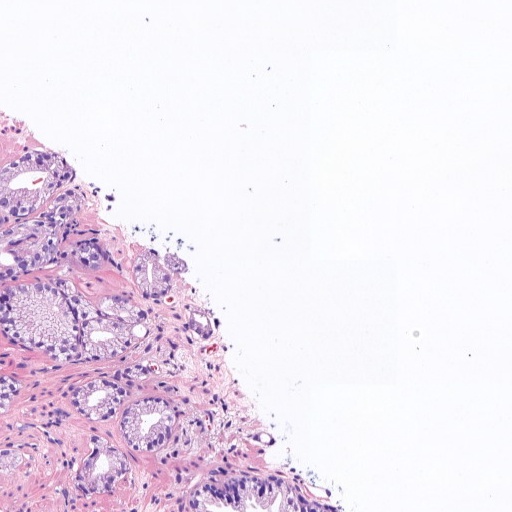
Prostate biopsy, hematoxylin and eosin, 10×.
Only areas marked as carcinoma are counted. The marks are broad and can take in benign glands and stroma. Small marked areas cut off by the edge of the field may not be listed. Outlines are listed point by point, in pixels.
Prostatic adenocarcinoma, Gleason pattern 3 in about 55% of the tissue.
Pattern 3:
34,148 0,165 0,336 58,412 92,493 114,502 139,460 178,439 189,420 175,394 151,389 151,354 166,336 204,344 219,322 182,295 151,245 134,248 115,276 106,236 73,234 86,199 71,179 77,168 59,149